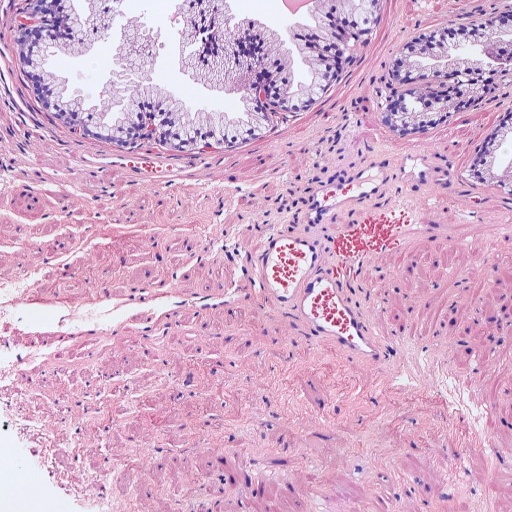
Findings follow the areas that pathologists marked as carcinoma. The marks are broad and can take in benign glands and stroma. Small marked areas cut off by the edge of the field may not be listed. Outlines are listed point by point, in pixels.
Prostate biopsy, hematoxylin and eosin, 10×.
Benign prostatic tissue; no carcinoma.